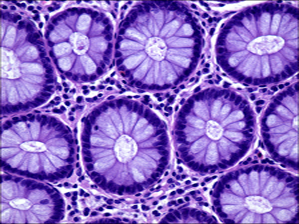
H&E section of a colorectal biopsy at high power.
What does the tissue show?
Normal mucosa.